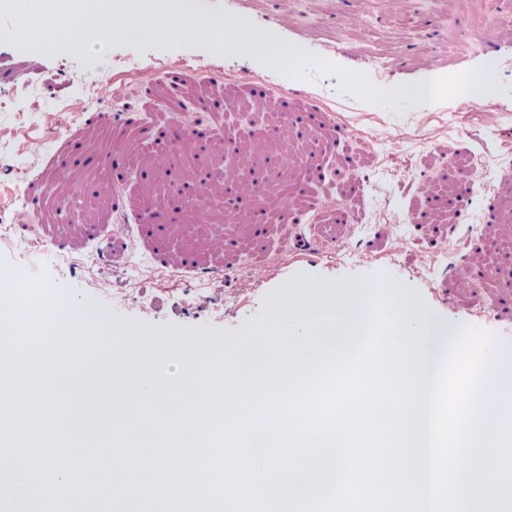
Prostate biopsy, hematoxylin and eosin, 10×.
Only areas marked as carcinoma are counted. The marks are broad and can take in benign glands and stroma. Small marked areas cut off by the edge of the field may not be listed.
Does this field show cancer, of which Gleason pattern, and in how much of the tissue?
Benign prostatic tissue; no carcinoma.